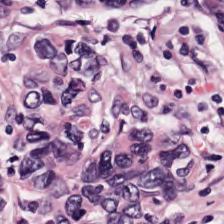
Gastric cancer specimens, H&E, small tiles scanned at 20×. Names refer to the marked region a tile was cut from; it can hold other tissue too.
Tissue class: tumor epithelium.
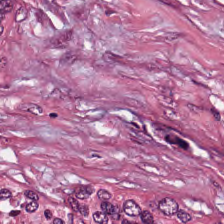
Tissue class: stroma.
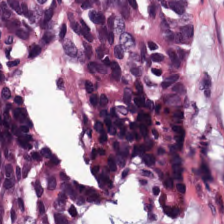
Tissue class: tumor epithelium.
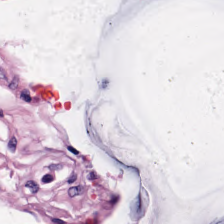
Tissue class: mucus.